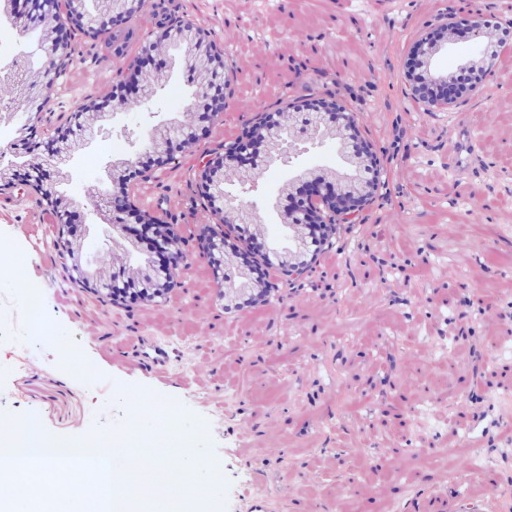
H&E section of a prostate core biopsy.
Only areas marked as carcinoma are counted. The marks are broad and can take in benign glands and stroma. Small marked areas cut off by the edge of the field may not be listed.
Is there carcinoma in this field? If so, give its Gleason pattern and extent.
Benign prostatic tissue; no carcinoma.